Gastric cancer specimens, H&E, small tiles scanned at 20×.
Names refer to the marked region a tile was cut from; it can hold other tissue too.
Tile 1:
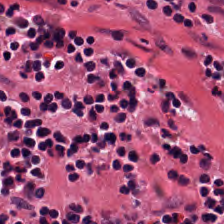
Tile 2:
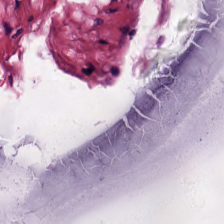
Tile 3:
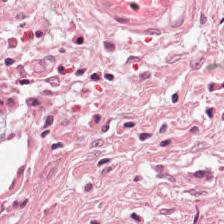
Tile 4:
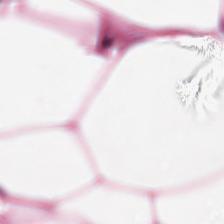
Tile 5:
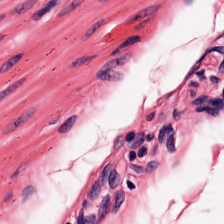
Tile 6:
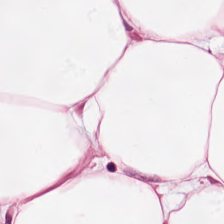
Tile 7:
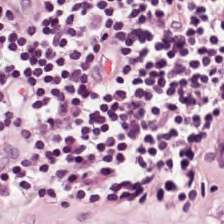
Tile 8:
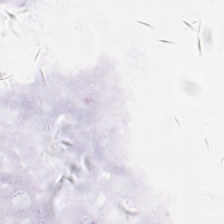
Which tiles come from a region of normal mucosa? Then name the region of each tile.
None of them.
Tile 1: lymphocyte aggregate.
Tile 2: mucus.
Tile 3: stroma.
Tile 4: adipose tissue.
Tile 5: muscle.
Tile 6: adipose tissue.
Tile 7: lymphocyte aggregate.
Tile 8: mucus.